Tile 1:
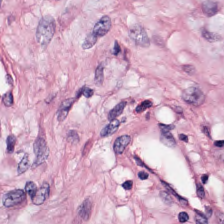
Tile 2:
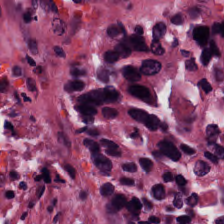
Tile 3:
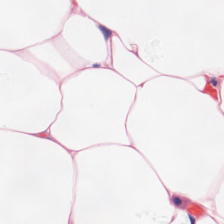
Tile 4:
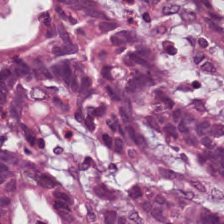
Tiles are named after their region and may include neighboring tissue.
Tiles from H&E slides of gastric cancer.
Tile 1: stroma.
Tile 2: tumor epithelium.
Tile 3: adipose tissue.
Tile 4: tumor epithelium.